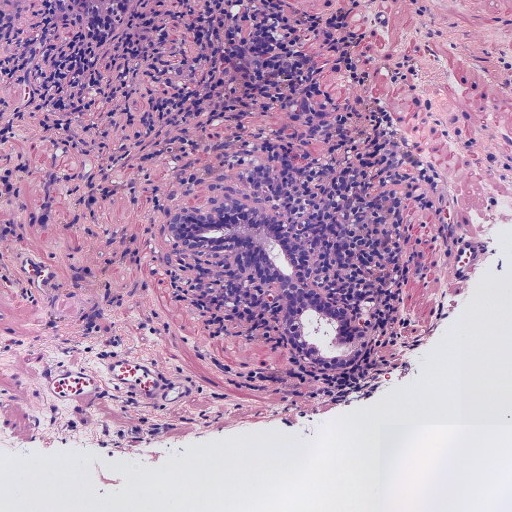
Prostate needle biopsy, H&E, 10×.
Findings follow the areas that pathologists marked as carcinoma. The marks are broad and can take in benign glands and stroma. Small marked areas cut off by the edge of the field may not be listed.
Benign prostatic tissue; no carcinoma.